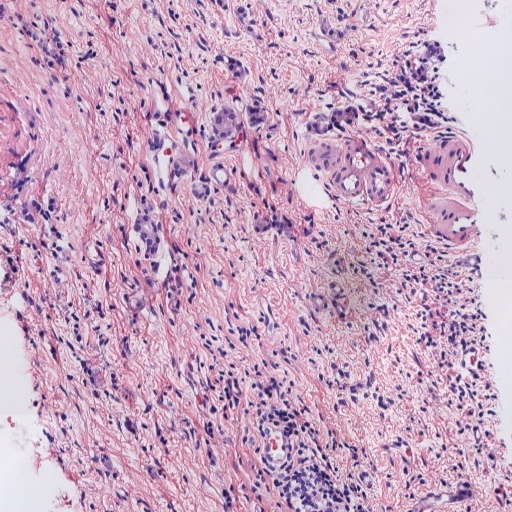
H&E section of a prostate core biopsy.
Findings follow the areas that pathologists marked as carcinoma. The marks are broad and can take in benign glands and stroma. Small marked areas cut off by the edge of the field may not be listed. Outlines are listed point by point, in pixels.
Prostatic adenocarcinoma, Gleason pattern 5 in about 55% of the tissue.
Pattern 5:
19,326 60,384 75,379 105,414 122,360 136,359 140,327 155,324 170,337 193,303 226,294 234,280 220,270 199,286 196,267 169,239 186,232 172,203 179,190 195,212 219,192 234,196 255,239 305,242 320,265 348,273 310,209 295,221 279,212 273,198 292,210 271,139 302,118 291,143 322,138 306,164 331,177 343,162 338,138 360,121 390,138 447,123 429,62 445,56 427,36 414,54 407,47 373,57 378,49 349,41 352,27 361,32 371,21 367,0 300,0 299,19 285,30 268,1 257,0 277,43 234,0 56,0 84,38 74,61 55,11 0,0 0,19 12,12 17,33 58,75 42,79 37,102 24,102 0,73 0,109 17,146 0,162 0,272; excluding 58,90 63,99 69,103 70,113 74,119 79,120 86,117 93,124 102,122 106,124 91,156 95,174 88,210 91,239 84,252 81,252 74,243 75,222 66,206 66,194 60,167 54,158 46,152 48,121 57,121 61,117 60,105 56,98; excluding 213,34 218,37 220,40 228,41 232,38 236,38 240,40 248,39 250,41 250,43 258,50 267,48 273,50 276,47 280,47 283,49 293,49 294,50 295,49 298,51 300,50 301,52 304,52 307,54 307,56 301,62 289,64 281,69 259,70 256,72 254,78 253,90 255,94 259,97 260,96 261,98 266,96 269,92 269,89 275,83 283,78 288,78 292,75 299,74 306,76 308,80 310,81 305,87 299,91 293,88 286,88 287,100 296,107 284,110 282,108 281,109 275,108 271,113 270,123 265,129 266,130 262,137 263,140 261,143 253,142 254,159 261,168 268,183 271,193 270,198 268,198 267,196 261,193 261,191 259,189 260,188 258,187 259,183 253,174 250,166 250,142 258,128 267,120 267,103 265,100 257,100 253,98 250,92 252,83 252,74 250,73 251,71 249,66 245,62 246,61 242,59 235,51 219,47 215,44 213,44 212,43 213,42 212,39
385,306 372,307 361,328 351,319 347,284 326,281 317,292 313,289 306,291 311,322 303,309 289,316 280,315 270,295 262,289 256,290 250,296 250,317 246,325 235,305 227,307 223,318 215,309 208,307 196,325 197,344 193,354 181,360 174,373 170,374 170,390 161,388 154,391 146,402 141,403 138,422 133,417 125,417 121,421 124,435 138,455 139,466 147,476 150,488 148,495 142,498 137,493 136,487 113,455 111,446 92,441 86,449 87,468 99,469 111,489 110,494 105,494 98,511 116,511 123,502 129,503 134,511 178,511 170,495 163,491 163,484 168,476 167,463 174,469 187,494 193,494 193,483 187,468 173,455 168,436 193,444 196,486 198,489 201,484 214,486 216,483 218,511 267,511 263,501 270,492 268,475 260,467 253,465 250,467 251,482 243,477 231,488 226,482 226,472 214,452 216,449 226,454 234,454 242,449 256,455 258,440 254,426 245,428 234,438 219,435 215,426 221,418 237,415 240,410 239,399 245,391 253,394 257,406 271,406 282,393 278,379 265,379 266,368 261,363 237,364 241,360 245,344 249,343 258,350 262,347 260,336 263,335 269,340 271,356 279,358 282,366 300,361 307,368 317,367 314,372 319,386 331,393 334,414 341,415 343,408 356,409 354,399 359,398 376,407 382,416 396,415 396,405 375,388 378,379 377,342 383,340 383,330 389,320